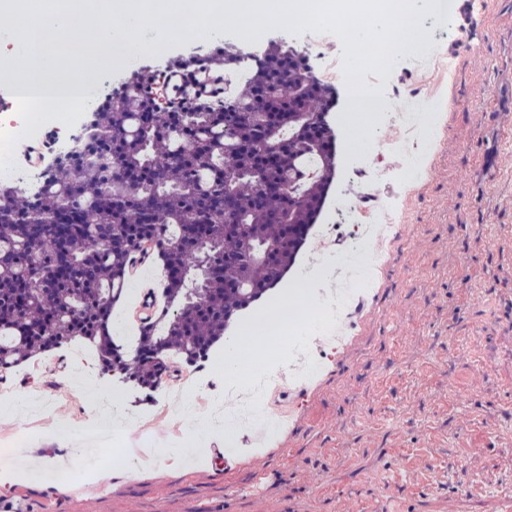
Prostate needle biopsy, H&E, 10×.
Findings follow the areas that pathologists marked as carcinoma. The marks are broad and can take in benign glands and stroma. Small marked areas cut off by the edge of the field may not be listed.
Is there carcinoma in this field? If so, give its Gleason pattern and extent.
Yes: prostatic adenocarcinoma, Gleason pattern 4.
Pattern 4 in about 45% of the tissue.
Cribriform glands are present.